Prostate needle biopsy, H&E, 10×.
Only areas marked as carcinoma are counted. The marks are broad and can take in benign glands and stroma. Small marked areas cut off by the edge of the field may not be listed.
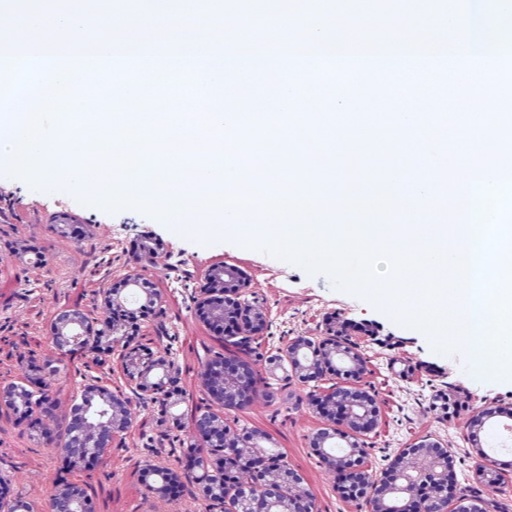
Diagnosis: adenocarcinoma of the prostate
Gleason pattern 3: about 40% of the tissue
Gleason pattern 4: about 10% of the tissue